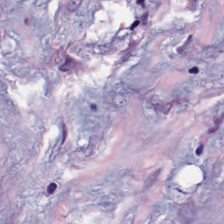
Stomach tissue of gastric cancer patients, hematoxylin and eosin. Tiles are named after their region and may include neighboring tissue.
Tissue class: mucus.
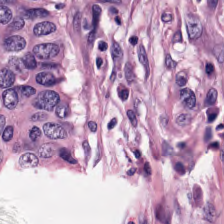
Tissue class: tumor epithelium.
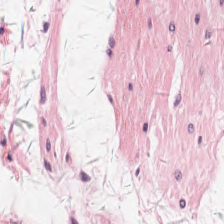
Tissue class: muscle.
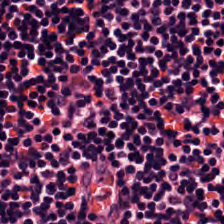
Tissue class: lymphocyte aggregate.
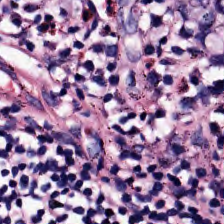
Tissue class: lymphocyte aggregate.
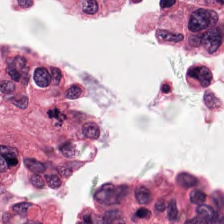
Tissue class: tumor epithelium.